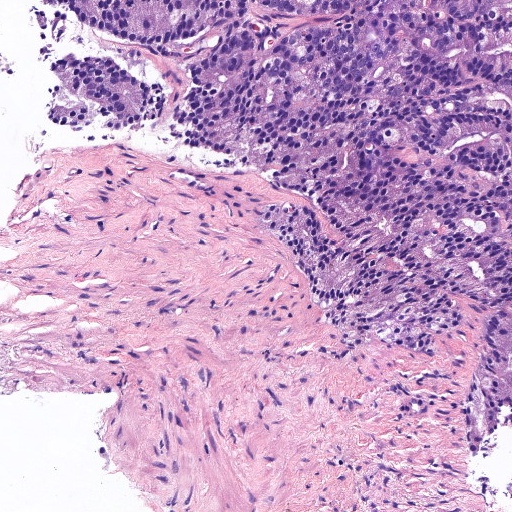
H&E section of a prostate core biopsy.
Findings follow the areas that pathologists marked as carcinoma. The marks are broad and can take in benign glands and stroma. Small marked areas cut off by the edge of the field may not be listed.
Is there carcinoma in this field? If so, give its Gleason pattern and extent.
Yes: adenocarcinoma of the prostate, Gleason pattern 4.
Pattern 4 in about 40% of the tissue.
Cribriform glands are present.